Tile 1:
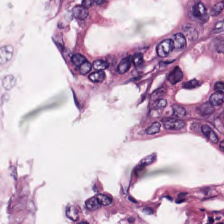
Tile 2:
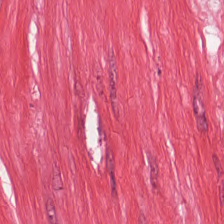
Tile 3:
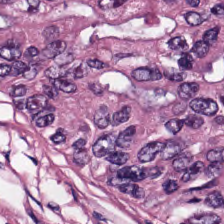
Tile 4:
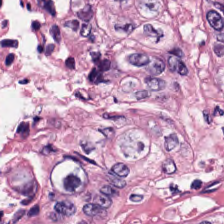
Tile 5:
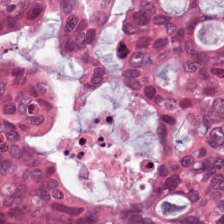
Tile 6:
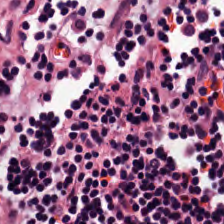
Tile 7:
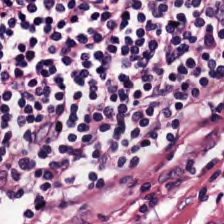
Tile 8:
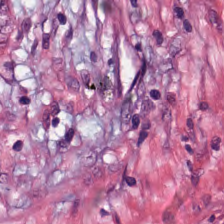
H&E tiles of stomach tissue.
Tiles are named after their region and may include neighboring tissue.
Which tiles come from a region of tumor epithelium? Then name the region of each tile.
Tiles 1, 3, 4 and 5.
Tile 1: tumor epithelium.
Tile 2: smooth muscle.
Tile 3: tumor epithelium.
Tile 4: tumor epithelium.
Tile 5: tumor epithelium.
Tile 6: lymphocyte aggregate.
Tile 7: lymphocyte aggregate.
Tile 8: stroma.